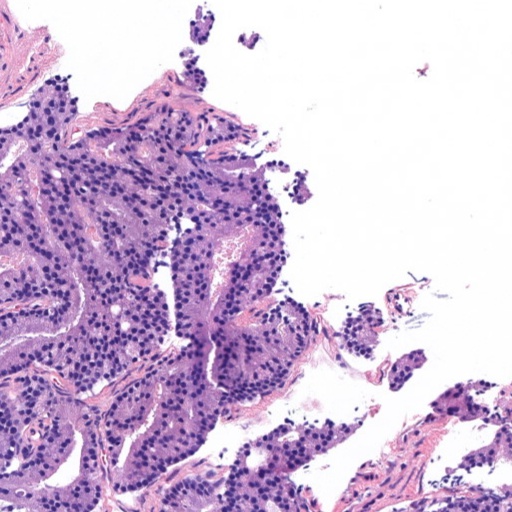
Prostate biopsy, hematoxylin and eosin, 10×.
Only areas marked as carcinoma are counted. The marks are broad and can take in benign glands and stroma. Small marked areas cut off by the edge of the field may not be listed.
Adenocarcinoma of the prostate, Gleason pattern 4 in about 75% of the tissue.
No cribriform glands.